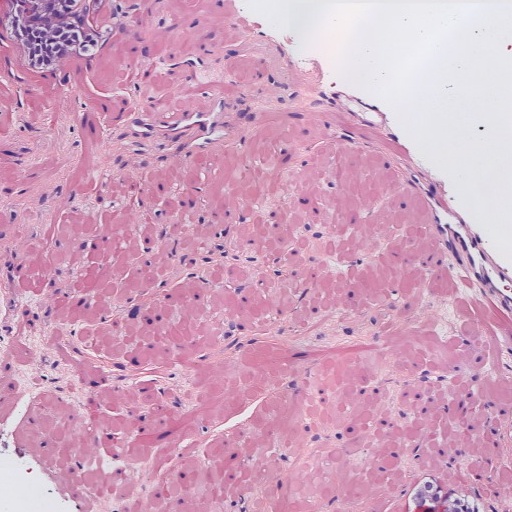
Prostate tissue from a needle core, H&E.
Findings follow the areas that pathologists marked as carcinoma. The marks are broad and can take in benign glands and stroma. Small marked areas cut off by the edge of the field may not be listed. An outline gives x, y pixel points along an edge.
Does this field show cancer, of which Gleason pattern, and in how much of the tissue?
Yes: adenocarcinoma of the prostate, Gleason pattern 3.
Pattern 3 in under 5% of the tissue.
Pattern 3:
511,409 493,409 457,431 457,446 442,467 442,488 435,489 435,511 511,511